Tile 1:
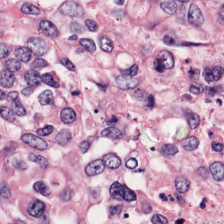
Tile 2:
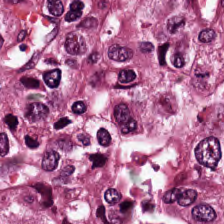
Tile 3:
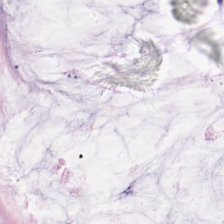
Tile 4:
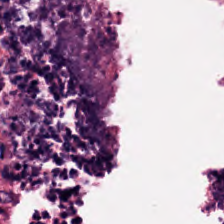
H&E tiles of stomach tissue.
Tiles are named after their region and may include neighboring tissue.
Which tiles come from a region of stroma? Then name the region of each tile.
None of them.
Tile 1: tumor epithelium.
Tile 2: tumor epithelium.
Tile 3: mucin.
Tile 4: debris.